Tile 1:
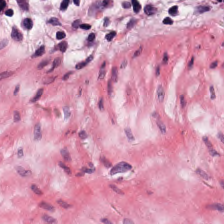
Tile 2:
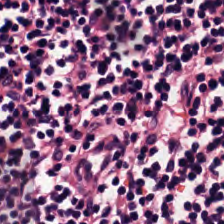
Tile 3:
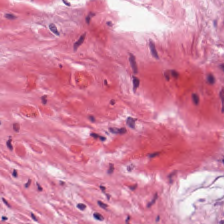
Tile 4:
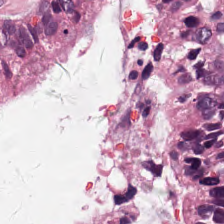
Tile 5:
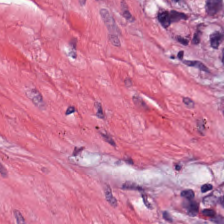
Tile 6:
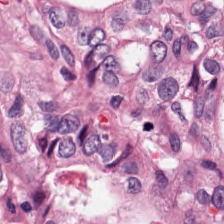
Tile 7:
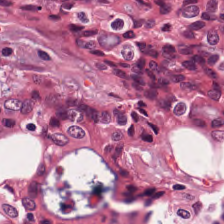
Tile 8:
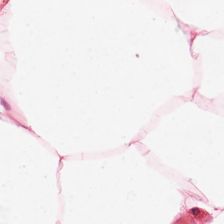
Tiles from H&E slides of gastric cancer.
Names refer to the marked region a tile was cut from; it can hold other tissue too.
Tile 1: smooth muscle.
Tile 2: lymphocyte aggregate.
Tile 3: smooth muscle.
Tile 4: tumor epithelium.
Tile 5: smooth muscle.
Tile 6: tumor epithelium.
Tile 7: tumor epithelium.
Tile 8: adipose tissue.